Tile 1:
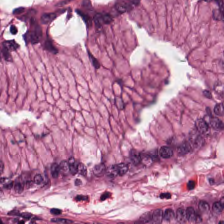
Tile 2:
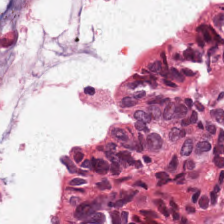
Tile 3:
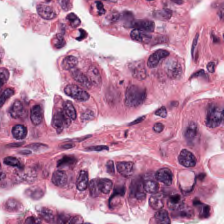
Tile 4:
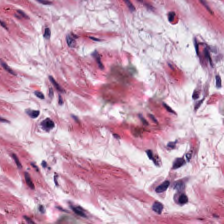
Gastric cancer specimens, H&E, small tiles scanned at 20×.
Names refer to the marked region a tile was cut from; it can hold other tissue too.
Tile 1: normal gastric mucosa.
Tile 2: tumor epithelium.
Tile 3: tumor epithelium.
Tile 4: smooth muscle.